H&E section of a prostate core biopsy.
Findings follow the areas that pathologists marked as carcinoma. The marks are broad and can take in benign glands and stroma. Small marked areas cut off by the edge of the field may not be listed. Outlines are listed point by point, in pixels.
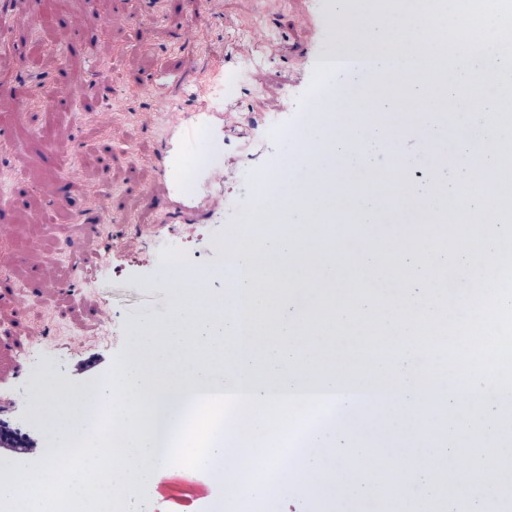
No carcinoma. Benign prostate.